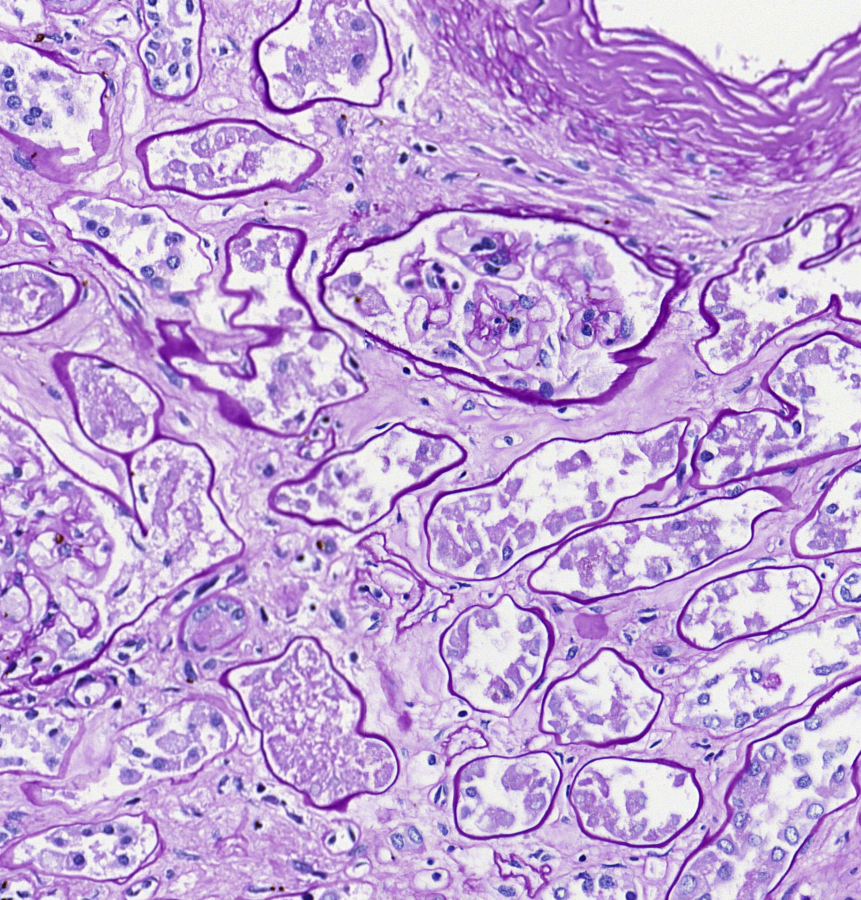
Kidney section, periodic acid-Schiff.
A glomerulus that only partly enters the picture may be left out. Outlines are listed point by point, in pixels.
One non-sclerosed glomerulus.
Non-sclerosed:
- (322, 270) (325, 314) (361, 342) (440, 384) (524, 404) (574, 404) (614, 389) (666, 318) (674, 274) (598, 223) (513, 204) (437, 209) (399, 231) (354, 240)